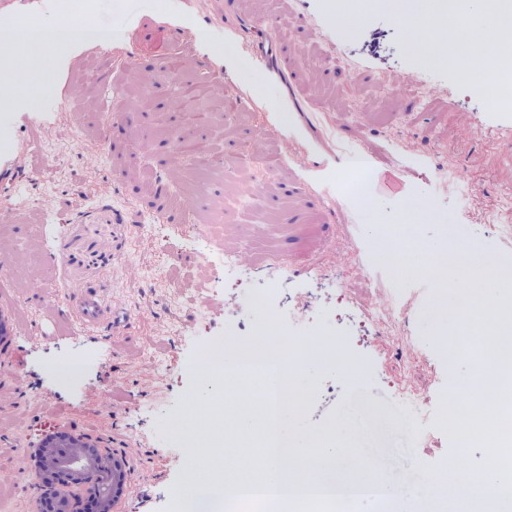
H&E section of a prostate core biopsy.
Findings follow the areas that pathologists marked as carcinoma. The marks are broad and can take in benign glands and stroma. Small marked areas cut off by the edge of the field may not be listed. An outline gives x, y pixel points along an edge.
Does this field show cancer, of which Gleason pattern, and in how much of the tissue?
Yes: adenocarcinoma of the prostate, Gleason pattern 3.
Pattern 3 in about 5% of the tissue.
Pattern 3:
128,438 103,442 91,428 79,427 43,438 24,463 24,511 125,510 123,442